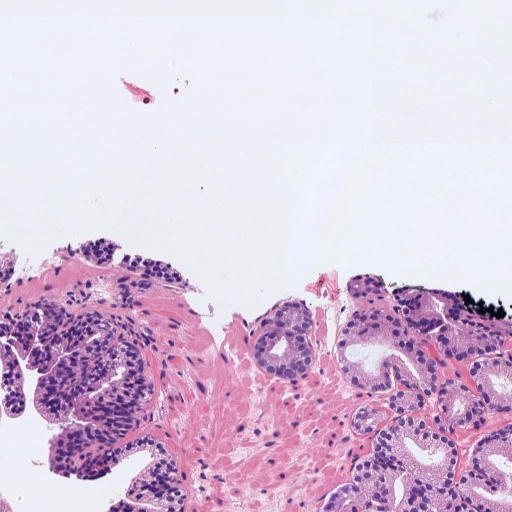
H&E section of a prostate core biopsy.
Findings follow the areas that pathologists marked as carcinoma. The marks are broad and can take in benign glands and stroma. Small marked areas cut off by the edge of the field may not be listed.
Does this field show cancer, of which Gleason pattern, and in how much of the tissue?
Yes: adenocarcinoma, Gleason pattern 3.
Pattern 3 in about 40% of the tissue.